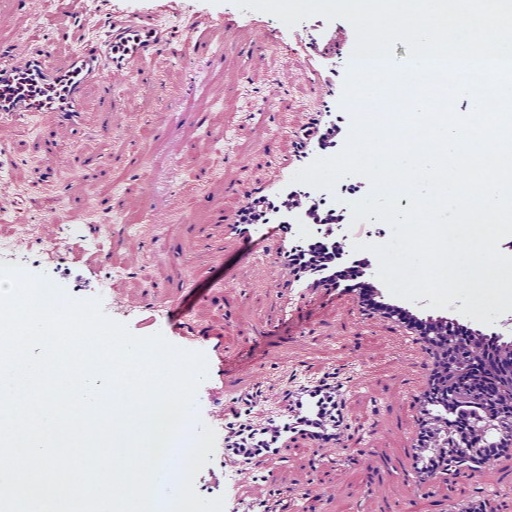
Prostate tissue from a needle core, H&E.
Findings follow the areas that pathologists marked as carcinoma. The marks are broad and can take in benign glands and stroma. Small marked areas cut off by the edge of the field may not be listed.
No carcinoma. Benign prostate.